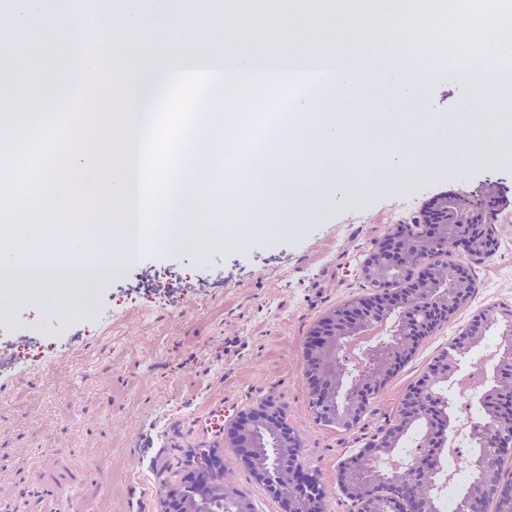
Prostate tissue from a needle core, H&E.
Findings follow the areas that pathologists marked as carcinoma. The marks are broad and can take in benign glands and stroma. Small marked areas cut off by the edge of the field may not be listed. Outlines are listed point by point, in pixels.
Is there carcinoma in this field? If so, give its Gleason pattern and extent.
Yes: prostatic adenocarcinoma, Gleason pattern 3.
Pattern 3 in about 60% of the tissue.
Pattern 3:
75,346 55,346 54,349 52,348 53,351 49,356 48,354 37,354 37,360 29,361 22,369 13,369 0,373 0,406 18,396 22,392 23,384 29,384 37,376 45,376 45,370 52,369 57,364 57,360 60,360 61,354 75,354
511,204 418,224 281,300 151,453 147,510 511,511